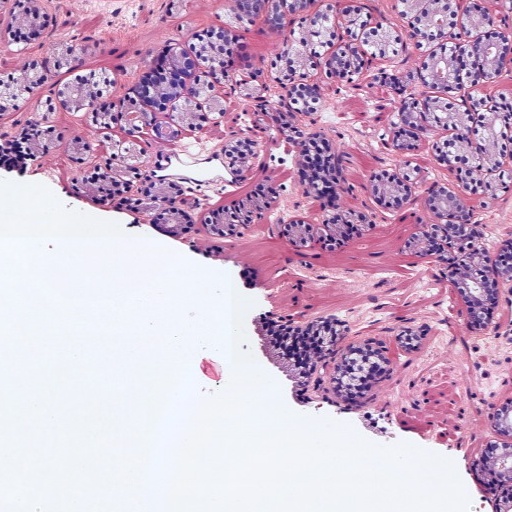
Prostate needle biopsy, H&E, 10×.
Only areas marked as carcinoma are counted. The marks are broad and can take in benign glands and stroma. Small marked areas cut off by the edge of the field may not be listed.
Adenocarcinoma, Gleason pattern 4 in about 55% of the tissue.